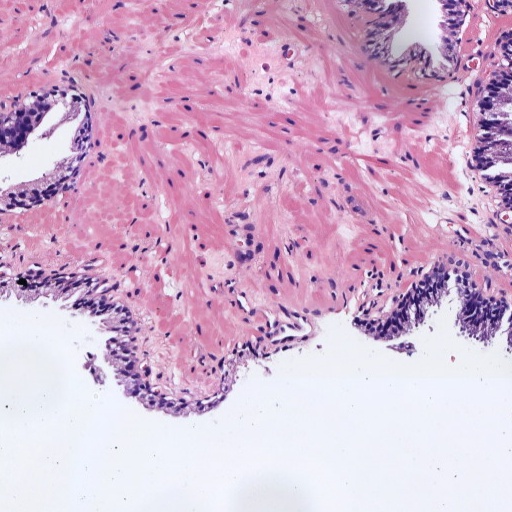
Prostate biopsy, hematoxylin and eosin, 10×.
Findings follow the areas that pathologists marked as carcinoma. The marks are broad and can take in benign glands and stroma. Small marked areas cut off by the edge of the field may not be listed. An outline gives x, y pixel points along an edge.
Benign prostatic tissue; no carcinoma.